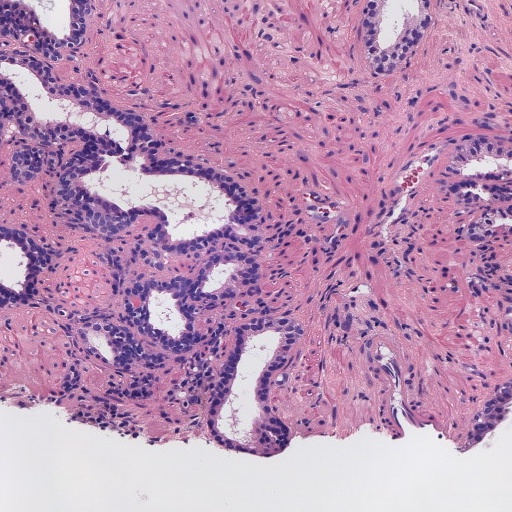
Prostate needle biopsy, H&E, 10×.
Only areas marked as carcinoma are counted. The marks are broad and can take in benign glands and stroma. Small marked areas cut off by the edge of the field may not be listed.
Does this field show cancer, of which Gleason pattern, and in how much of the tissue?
Benign prostatic tissue; no carcinoma.